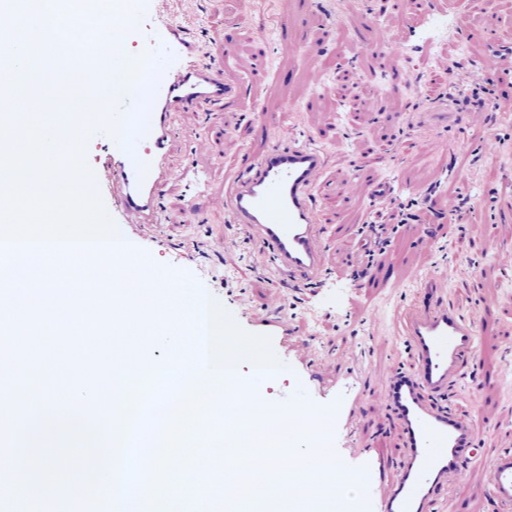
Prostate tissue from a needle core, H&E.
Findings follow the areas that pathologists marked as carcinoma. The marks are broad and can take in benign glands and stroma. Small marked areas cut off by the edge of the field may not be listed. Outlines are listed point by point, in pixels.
No carcinoma. Benign prostate.